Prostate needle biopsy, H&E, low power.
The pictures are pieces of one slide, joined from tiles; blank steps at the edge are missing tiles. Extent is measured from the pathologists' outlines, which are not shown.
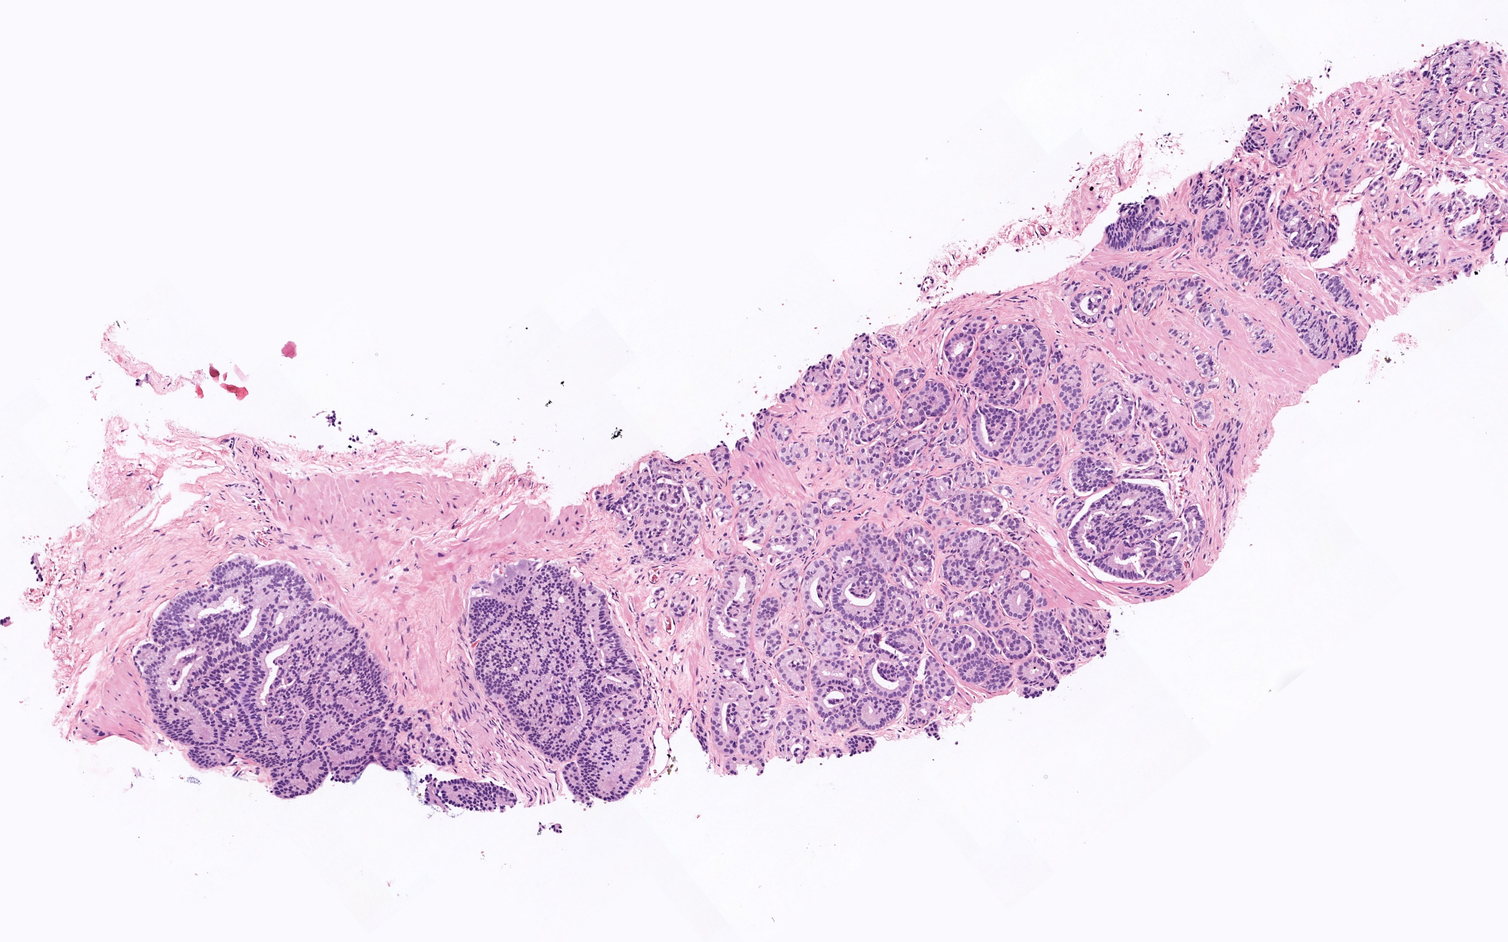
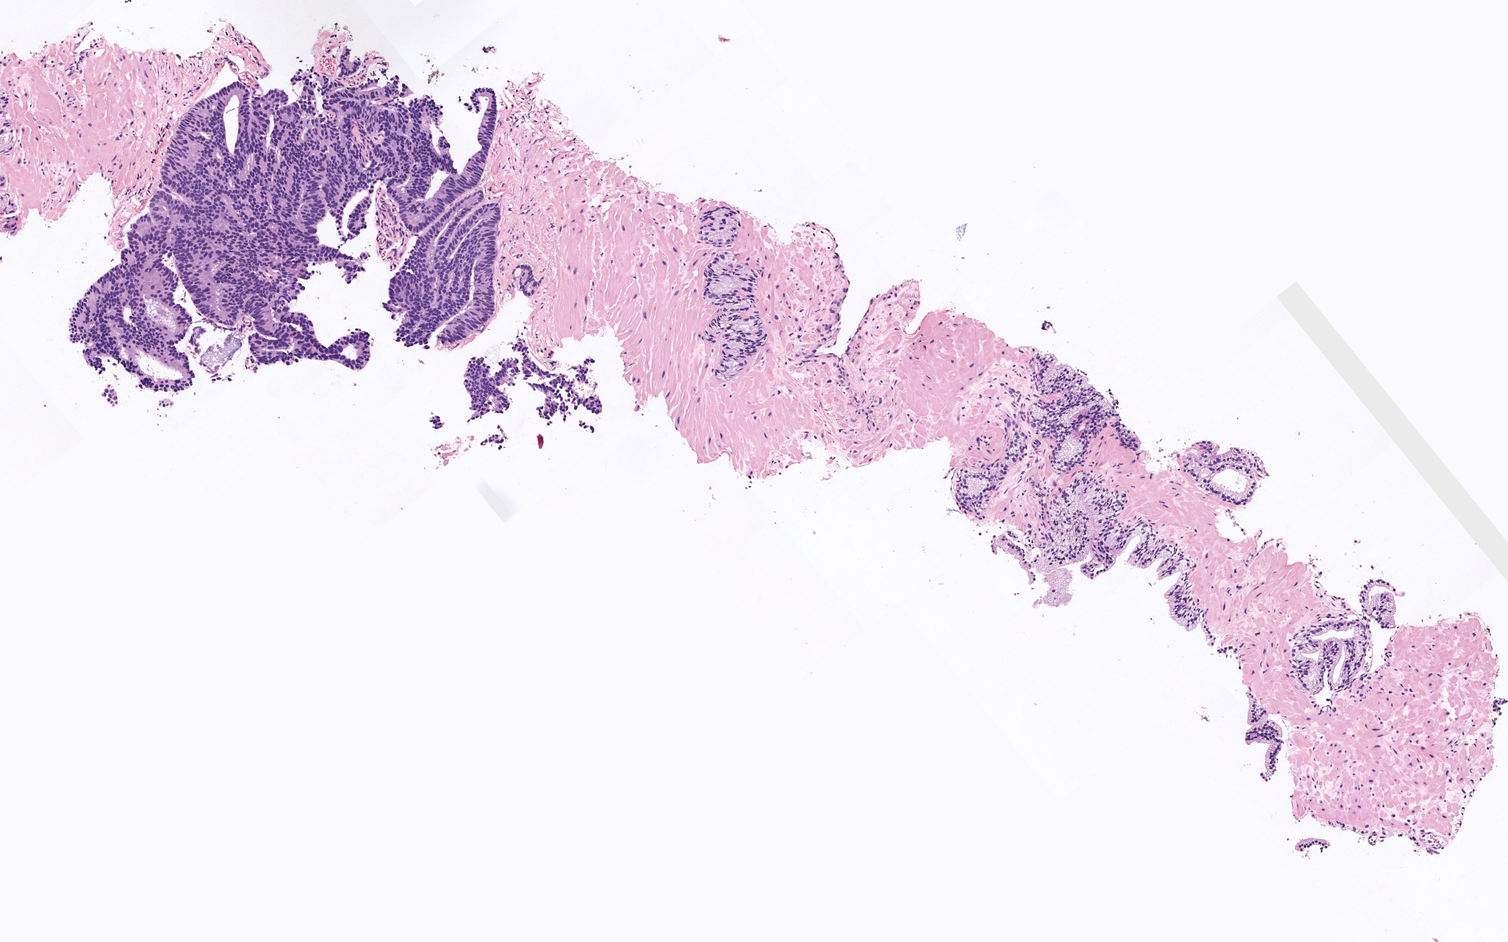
Adenocarcinoma, Gleason score 4+4=8, grade group 4.
Carcinoma involves about 30% of the tissue.
Cribriform pattern 4 is present.